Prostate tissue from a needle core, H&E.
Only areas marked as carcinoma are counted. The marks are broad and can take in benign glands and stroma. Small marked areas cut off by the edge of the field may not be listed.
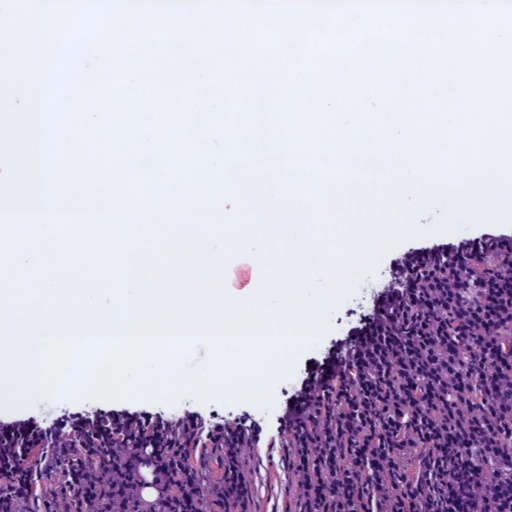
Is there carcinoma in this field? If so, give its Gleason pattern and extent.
Yes: adenocarcinoma, Gleason pattern 5.
Pattern 5 in about 90% of the tissue.